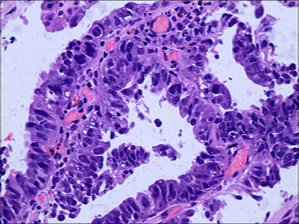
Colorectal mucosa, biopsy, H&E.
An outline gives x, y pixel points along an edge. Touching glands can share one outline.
Tumor:
294,65 267,59 274,47 263,18 255,46 235,17 205,19 231,9 229,0 128,0 70,43 35,91 26,123 29,166 6,179 0,223 74,217 144,162 144,147 121,145 107,159 110,169 97,172 113,133 127,131 127,103 141,97 137,85 149,74 188,116 208,153 180,183 157,180 92,223 189,223 198,205 212,219 221,195 260,199 253,192 273,186 280,169 298,159 298,83 287,97 273,92 293,78; excluding 234,23 237,24 232,47 234,59 252,81 268,88 267,98 260,99 260,107 253,105 242,113 233,106 227,87 211,73 205,56 208,48 220,43 223,30
41,19 48,31 74,26 85,9 97,0 44,0
Impression: adenocarcinoma.